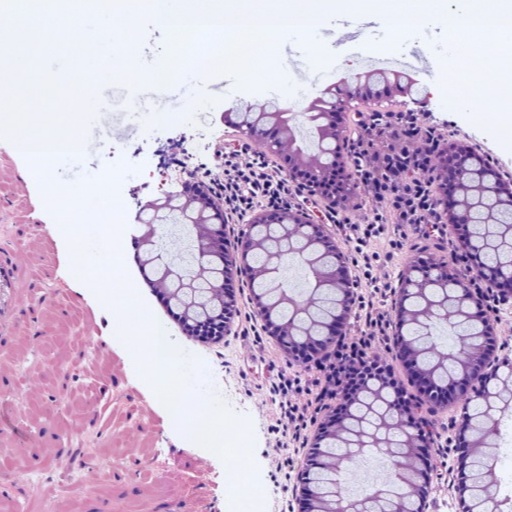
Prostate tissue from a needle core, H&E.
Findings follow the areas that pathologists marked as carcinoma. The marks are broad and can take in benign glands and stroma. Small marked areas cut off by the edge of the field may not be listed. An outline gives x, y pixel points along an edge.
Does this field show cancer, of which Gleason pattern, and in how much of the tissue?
No carcinoma. Benign prostate.